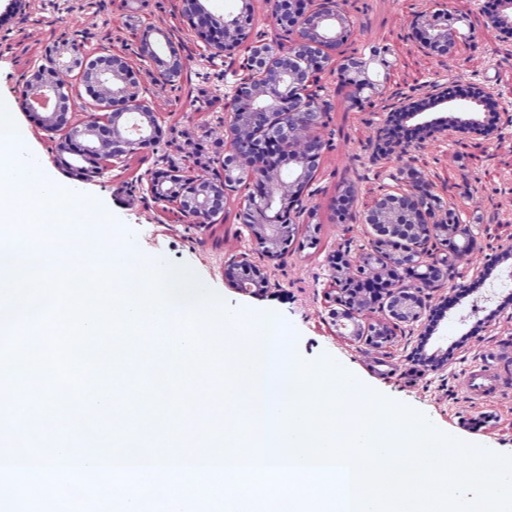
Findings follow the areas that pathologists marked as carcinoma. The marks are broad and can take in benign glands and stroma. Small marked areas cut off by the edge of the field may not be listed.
H&E section of a prostate core biopsy.
Prostatic adenocarcinoma, Gleason pattern 3 in about 20% and pattern 4 in about 15% of the tissue.